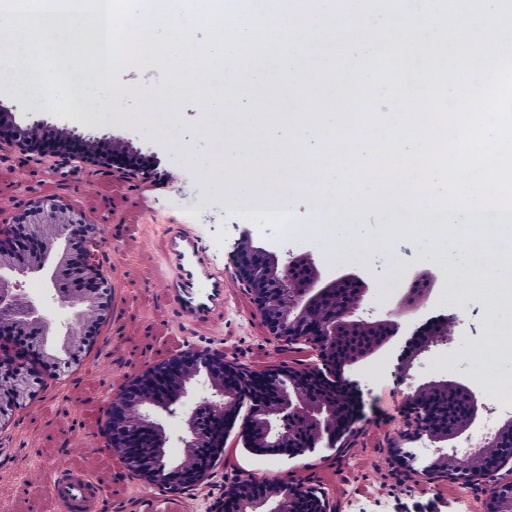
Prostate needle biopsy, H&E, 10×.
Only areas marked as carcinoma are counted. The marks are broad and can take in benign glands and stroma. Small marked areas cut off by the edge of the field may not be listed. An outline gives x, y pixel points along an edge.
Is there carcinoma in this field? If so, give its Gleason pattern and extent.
No carcinoma. Benign prostate.